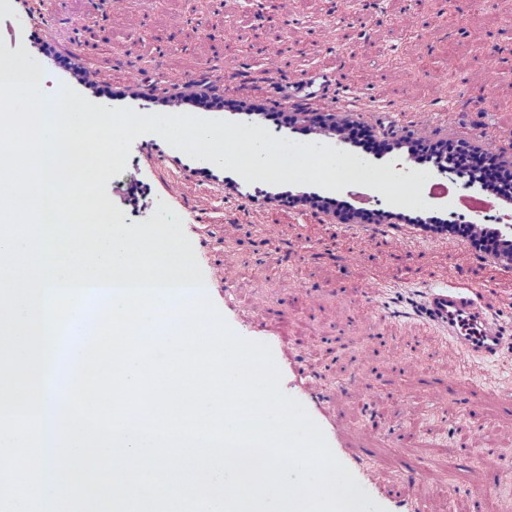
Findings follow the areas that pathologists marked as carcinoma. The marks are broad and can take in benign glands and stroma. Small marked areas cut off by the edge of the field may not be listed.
H&E section of a prostate core biopsy.
Benign prostatic tissue; no carcinoma.